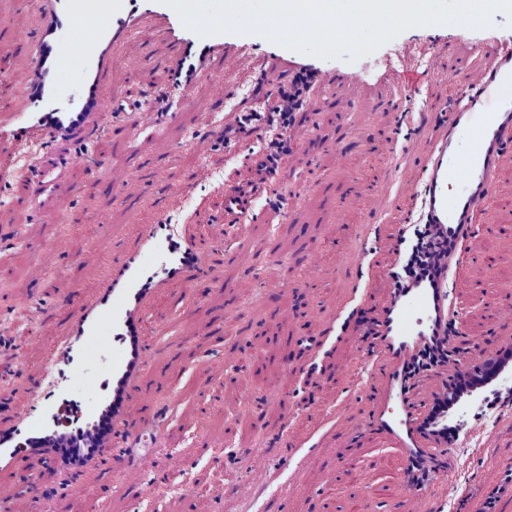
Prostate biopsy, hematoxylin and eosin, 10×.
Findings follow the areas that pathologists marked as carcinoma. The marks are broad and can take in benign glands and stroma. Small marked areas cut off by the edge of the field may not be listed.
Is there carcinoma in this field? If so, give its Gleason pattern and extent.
Benign prostatic tissue; no carcinoma.